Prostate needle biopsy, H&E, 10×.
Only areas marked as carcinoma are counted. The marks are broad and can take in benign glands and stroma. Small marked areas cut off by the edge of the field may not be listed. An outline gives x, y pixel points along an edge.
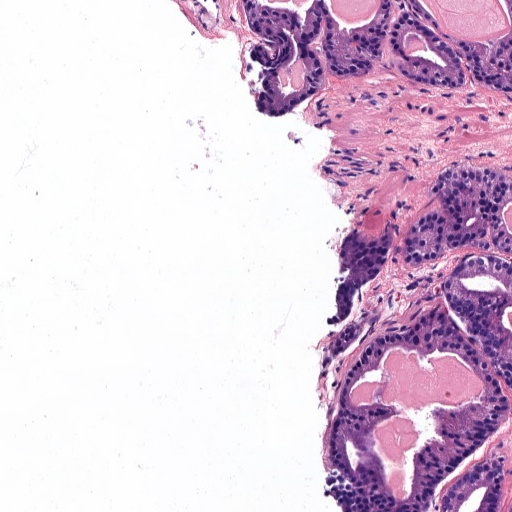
Prostatic adenocarcinoma, Gleason pattern 4 in about 15% and pattern 3 in about 10% of the tissue.
Pattern 4:
243,0 253,36 269,44 250,52 267,69 265,93 255,98 266,118 287,114 322,89 324,77 311,51 321,34 327,75 343,79 367,73 380,58 390,28 390,0 401,2 446,40 482,85 511,93 511,0
Pattern 3:
511,445 500,455 483,457 456,477 440,511 497,511 501,490 511,481
467,253 441,281 441,299 511,394 511,261 485,251